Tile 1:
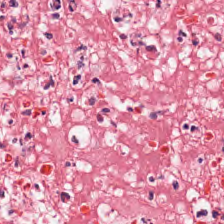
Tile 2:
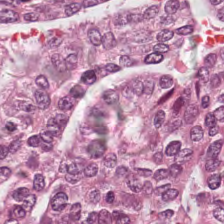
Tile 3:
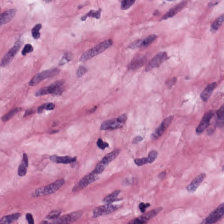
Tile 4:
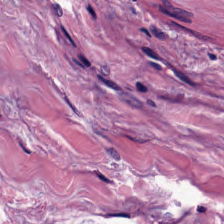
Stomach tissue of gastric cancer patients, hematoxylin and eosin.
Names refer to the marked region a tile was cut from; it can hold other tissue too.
Tile 1: debris.
Tile 2: tumor epithelium.
Tile 3: smooth muscle.
Tile 4: stroma.